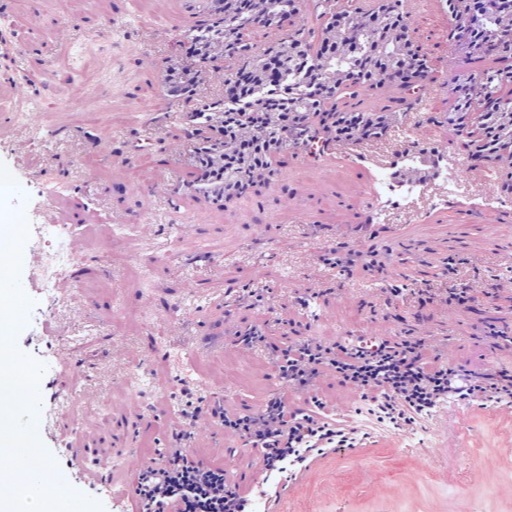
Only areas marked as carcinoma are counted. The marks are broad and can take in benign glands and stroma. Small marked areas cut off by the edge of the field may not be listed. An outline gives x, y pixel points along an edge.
Prostate biopsy, hematoxylin and eosin, 10×.
Diagnosis: adenocarcinoma
Gleason pattern 4: about 25% of the tissue
No cribriform glands.
Pattern 4:
163,96 167,180 197,214 296,193 386,127 511,180 511,0 241,0 194,35